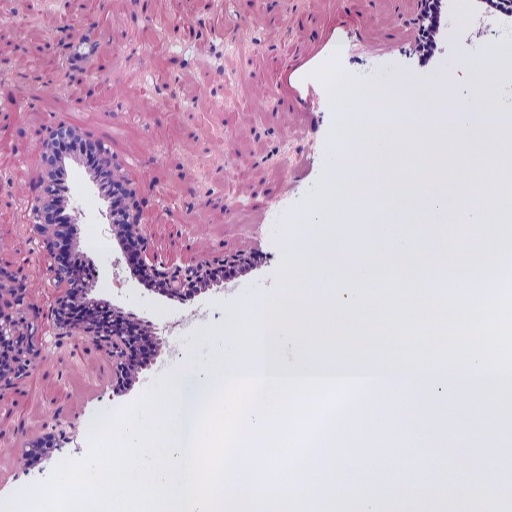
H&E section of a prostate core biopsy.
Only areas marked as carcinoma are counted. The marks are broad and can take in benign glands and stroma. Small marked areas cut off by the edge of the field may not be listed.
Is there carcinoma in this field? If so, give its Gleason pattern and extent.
No carcinoma. Benign prostate.